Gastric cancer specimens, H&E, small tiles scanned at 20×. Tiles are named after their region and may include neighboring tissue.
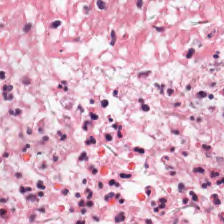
Region of debris.
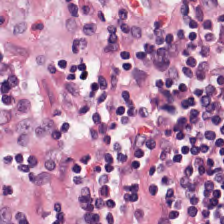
Region of lymphocyte aggregate.
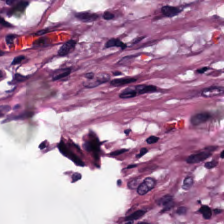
Region of stroma.
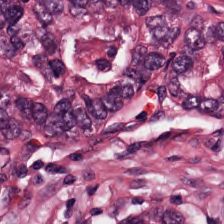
Region of tumor epithelium.